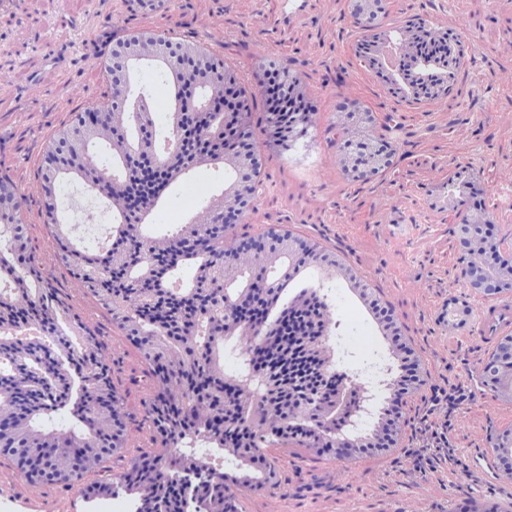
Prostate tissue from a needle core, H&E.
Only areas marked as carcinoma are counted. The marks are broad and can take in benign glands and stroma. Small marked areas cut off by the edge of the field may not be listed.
Prostatic adenocarcinoma, Gleason pattern 4 in about 70% of the tissue.
No cribriform glands.